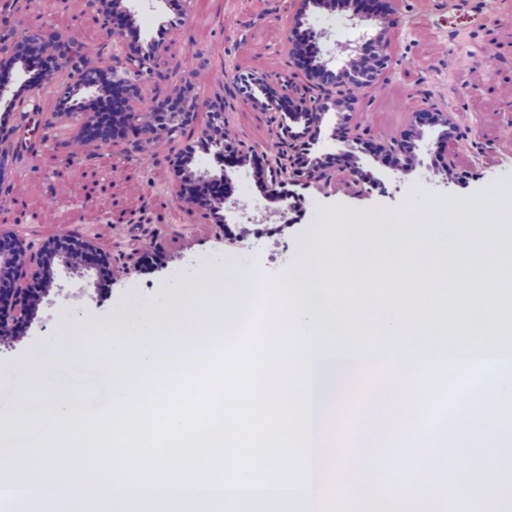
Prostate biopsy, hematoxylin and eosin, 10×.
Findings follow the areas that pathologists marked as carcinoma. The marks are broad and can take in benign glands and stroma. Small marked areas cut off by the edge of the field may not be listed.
No carcinoma. Benign prostate.